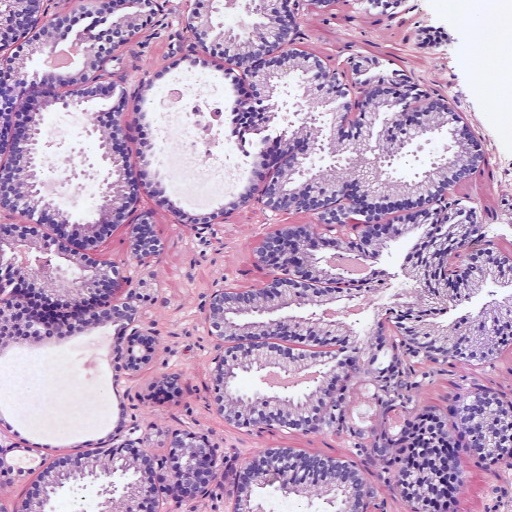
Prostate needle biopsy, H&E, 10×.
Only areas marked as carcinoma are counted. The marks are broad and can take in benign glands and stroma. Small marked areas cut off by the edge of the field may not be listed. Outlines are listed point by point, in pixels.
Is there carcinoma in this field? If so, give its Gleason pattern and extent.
Yes: prostatic adenocarcinoma, Gleason pattern 3.
Pattern 3 in nearly all of the tissue.
Pattern 3:
0,0 0,360 88,338 114,401 68,442 0,408 0,511 67,484 95,495 75,511 511,503 511,156 423,0